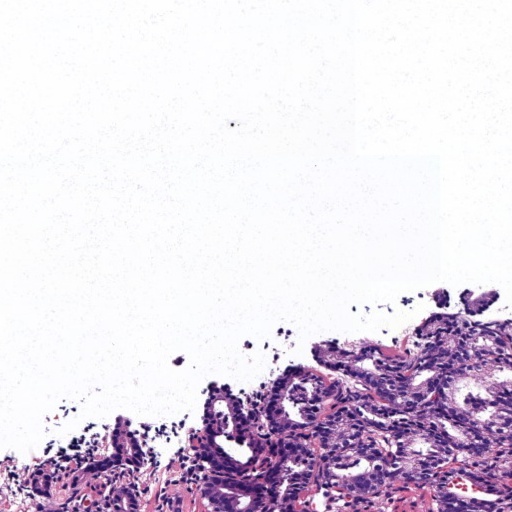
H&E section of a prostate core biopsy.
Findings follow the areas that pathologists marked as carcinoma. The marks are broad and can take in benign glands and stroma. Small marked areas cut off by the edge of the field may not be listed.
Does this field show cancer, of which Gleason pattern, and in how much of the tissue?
Yes: prostatic adenocarcinoma, Gleason pattern 4.
Pattern 4 in about 75% of the tissue.
No cribriform glands.